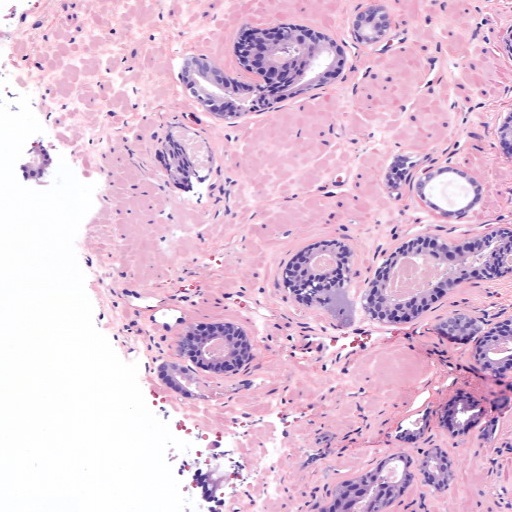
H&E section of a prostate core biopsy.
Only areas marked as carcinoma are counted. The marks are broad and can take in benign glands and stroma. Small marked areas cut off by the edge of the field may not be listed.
Adenocarcinoma of the prostate, Gleason pattern 3 in about 10% of the tissue.